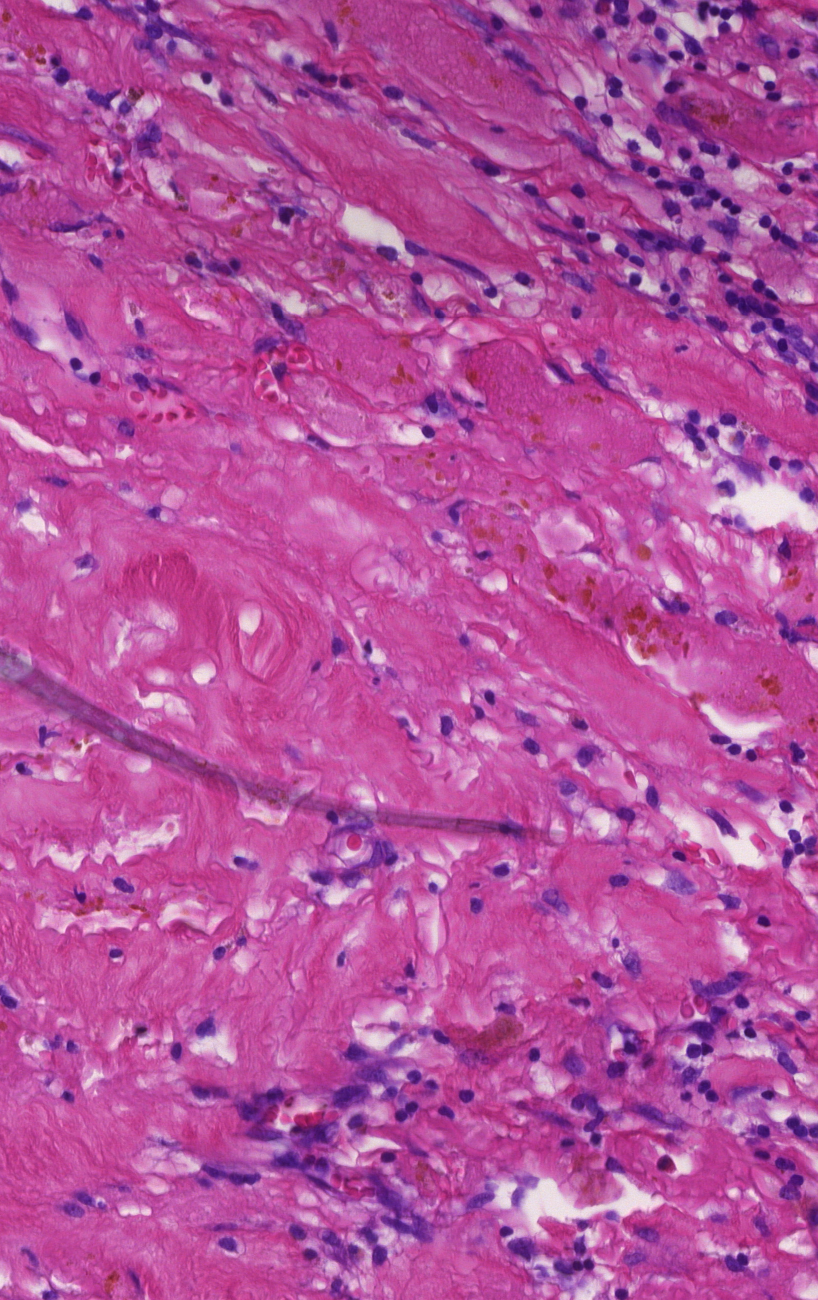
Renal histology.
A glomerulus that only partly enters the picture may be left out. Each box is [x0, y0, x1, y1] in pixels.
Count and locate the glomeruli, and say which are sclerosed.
This field holds no glomerulus.